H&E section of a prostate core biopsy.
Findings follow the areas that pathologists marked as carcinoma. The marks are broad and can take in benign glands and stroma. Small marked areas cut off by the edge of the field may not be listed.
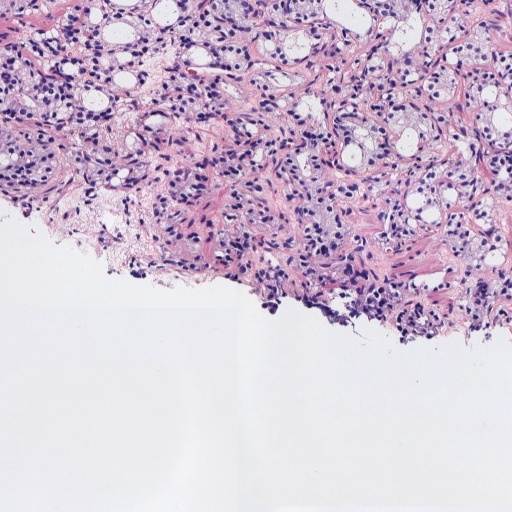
Adenocarcinoma, Gleason pattern 4 in about 90% of the tissue.
No cribriform glands.